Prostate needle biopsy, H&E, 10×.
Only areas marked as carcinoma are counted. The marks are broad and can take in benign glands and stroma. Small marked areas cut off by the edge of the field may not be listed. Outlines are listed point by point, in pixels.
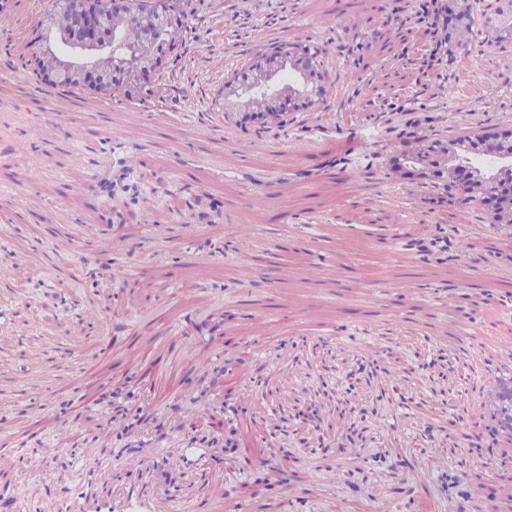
Prostatic adenocarcinoma, Gleason pattern 3 in about 10% and pattern 4 in under 5% of the tissue.
Pattern 3:
0,24 0,32 22,48 27,82 47,92 97,95 140,107 169,95 199,104 217,126 230,130 317,118 334,97 323,55 309,43 279,35 247,47 209,85 190,86 179,70 196,32 176,5 199,0 49,0 47,14 24,35
Pattern 4:
511,119 462,137 418,141 383,170 385,181 471,211 485,227 511,238